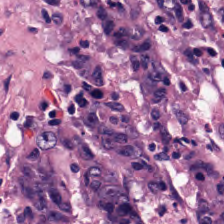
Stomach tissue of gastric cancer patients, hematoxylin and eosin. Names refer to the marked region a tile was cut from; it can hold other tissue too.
Tissue class: tumor epithelium.
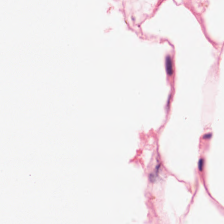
Tissue class: adipose tissue.
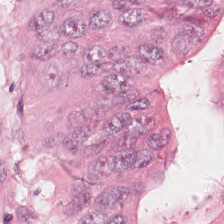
Tissue class: tumor epithelium.
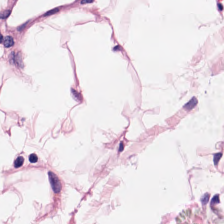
Tissue class: adipose tissue.
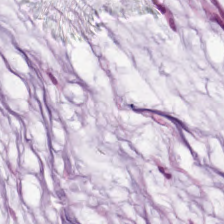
Tissue class: mucus.
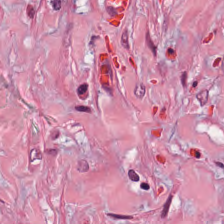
Tissue class: stroma.